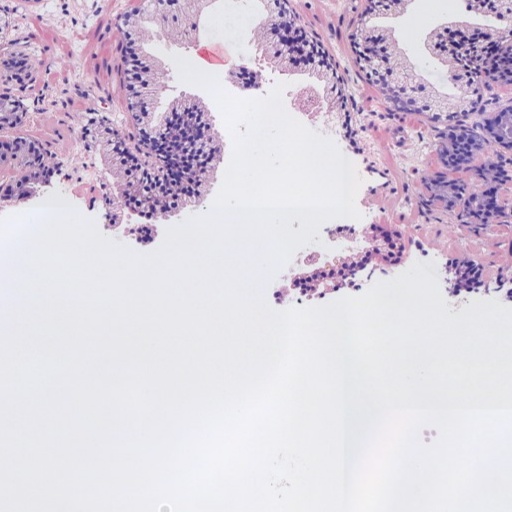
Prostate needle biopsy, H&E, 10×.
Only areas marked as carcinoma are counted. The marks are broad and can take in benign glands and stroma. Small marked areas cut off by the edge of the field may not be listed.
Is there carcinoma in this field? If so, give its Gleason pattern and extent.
Yes: prostatic adenocarcinoma, Gleason pattern 4.
Pattern 4 in about 10% of the tissue.
Cribriform pattern: absent.